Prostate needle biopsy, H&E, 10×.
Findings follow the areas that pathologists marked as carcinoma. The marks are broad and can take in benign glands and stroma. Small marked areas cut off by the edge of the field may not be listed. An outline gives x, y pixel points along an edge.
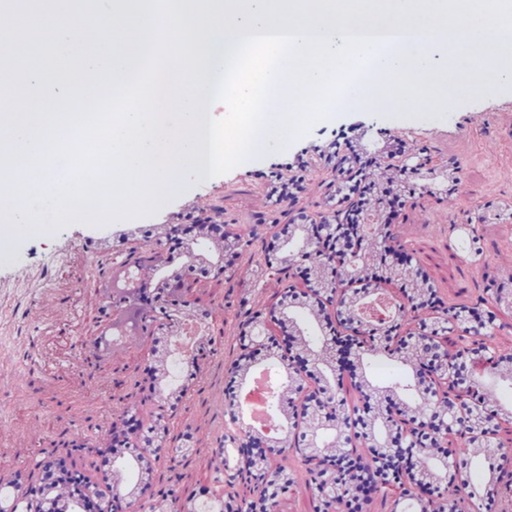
Diagnosis: prostatic adenocarcinoma
Gleason pattern 4: about 70% of the tissue
Cribriform pattern: absent.
Pattern 4:
(459, 160) (390, 129) (355, 129) (324, 171) (320, 219) (295, 211) (264, 229) (239, 275) (220, 433) (206, 474) (189, 489) (184, 478) (199, 458) (199, 433) (170, 422) (187, 385) (217, 364) (222, 322) (208, 300) (173, 298) (200, 278) (226, 282) (246, 256) (246, 240) (230, 220) (208, 215) (165, 237) (93, 238) (82, 246) (88, 255) (139, 252) (108, 277) (110, 292) (88, 320) (84, 358) (113, 366) (148, 352) (140, 389) (151, 403) (151, 432) (4, 473) (0, 511) (140, 511) (155, 459) (168, 452) (174, 468) (146, 511) (148, 503) (149, 511) (277, 511) (303, 493) (317, 511) (367, 511) (382, 502) (397, 511) (499, 511) (511, 466) (511, 402) (504, 401) (511, 349) (496, 353) (491, 345) (511, 331) (511, 273) (490, 266) (474, 300) (452, 300) (393, 236) (407, 203) (459, 202) (466, 184)
(511, 202) (482, 202) (474, 215) (475, 225) (457, 226) (445, 244) (448, 256) (470, 265) (488, 265) (492, 255) (492, 242) (506, 235) (511, 239)